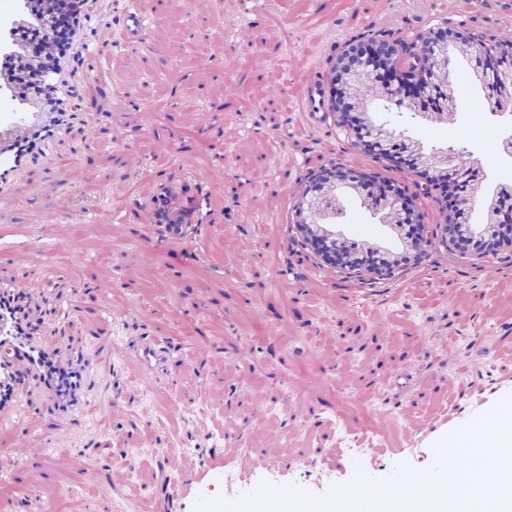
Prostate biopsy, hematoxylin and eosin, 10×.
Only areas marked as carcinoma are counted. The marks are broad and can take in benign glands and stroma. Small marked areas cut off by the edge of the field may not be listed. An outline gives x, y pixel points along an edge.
No carcinoma. Benign prostate.